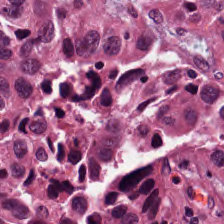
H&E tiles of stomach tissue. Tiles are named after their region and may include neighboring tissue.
Region of tumor epithelium.
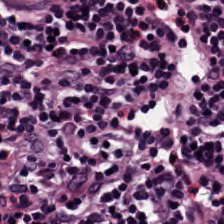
Region of lymphocyte aggregate.